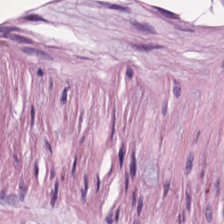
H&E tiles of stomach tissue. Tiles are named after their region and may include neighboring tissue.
Tissue type: smooth muscle.
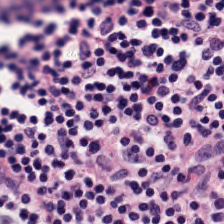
Tissue type: lymphocyte aggregate.
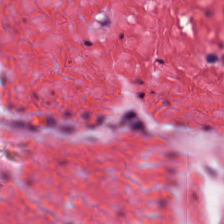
Tissue type: smooth muscle.
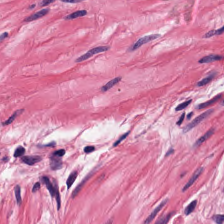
Tissue type: smooth muscle.
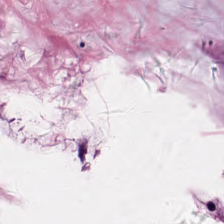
Tissue type: mucin.
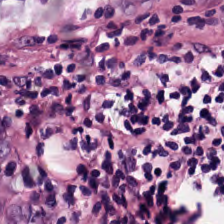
Tissue type: lymphocyte aggregate.